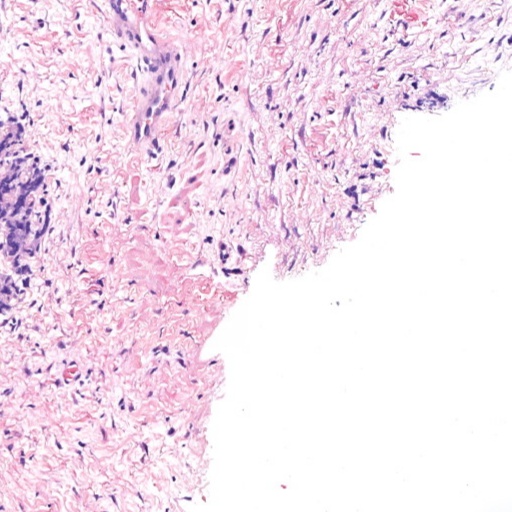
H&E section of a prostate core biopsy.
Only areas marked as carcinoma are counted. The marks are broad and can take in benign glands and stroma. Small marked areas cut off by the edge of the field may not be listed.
Adenocarcinoma of the prostate, Gleason pattern 5 in under 5% of the tissue.